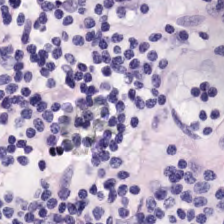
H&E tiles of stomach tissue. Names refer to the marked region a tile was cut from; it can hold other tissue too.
Lymphocyte aggregate.